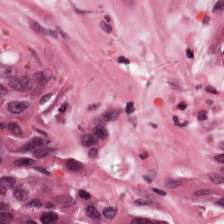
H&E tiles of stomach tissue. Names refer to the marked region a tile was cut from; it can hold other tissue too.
Tissue type: stroma.
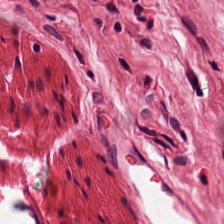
Tissue type: muscle.
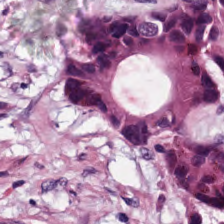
Tissue type: tumor epithelium.
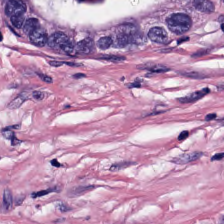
Tissue type: stroma.